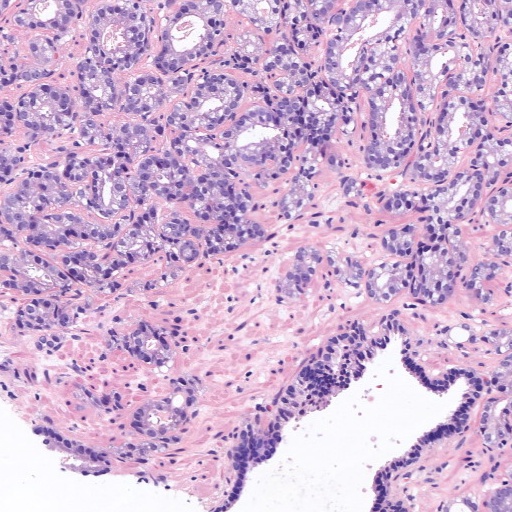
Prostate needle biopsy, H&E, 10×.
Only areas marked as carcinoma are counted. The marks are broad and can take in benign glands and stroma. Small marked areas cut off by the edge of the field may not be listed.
Diagnosis: prostatic adenocarcinoma
Gleason pattern 3: about 85% of the tissue